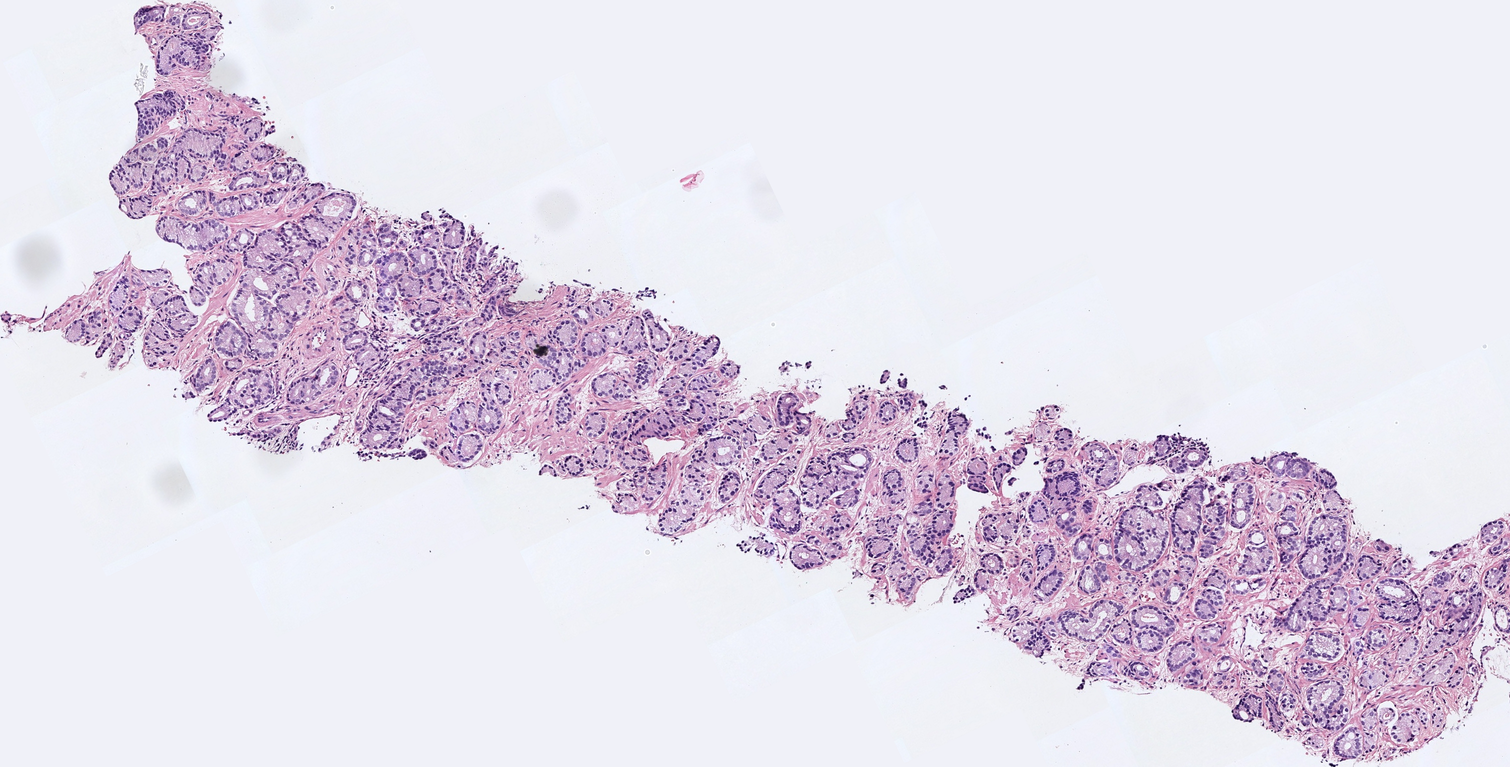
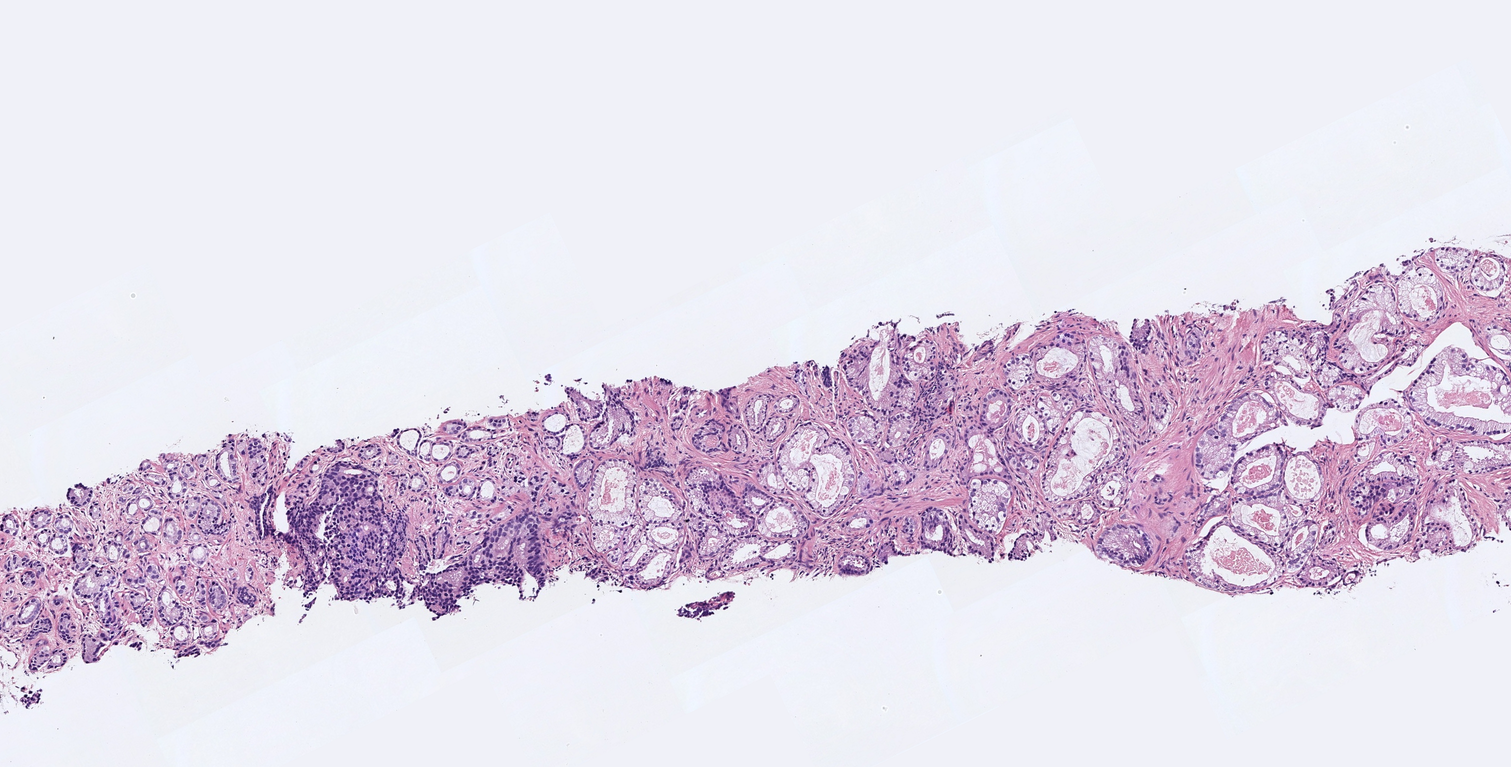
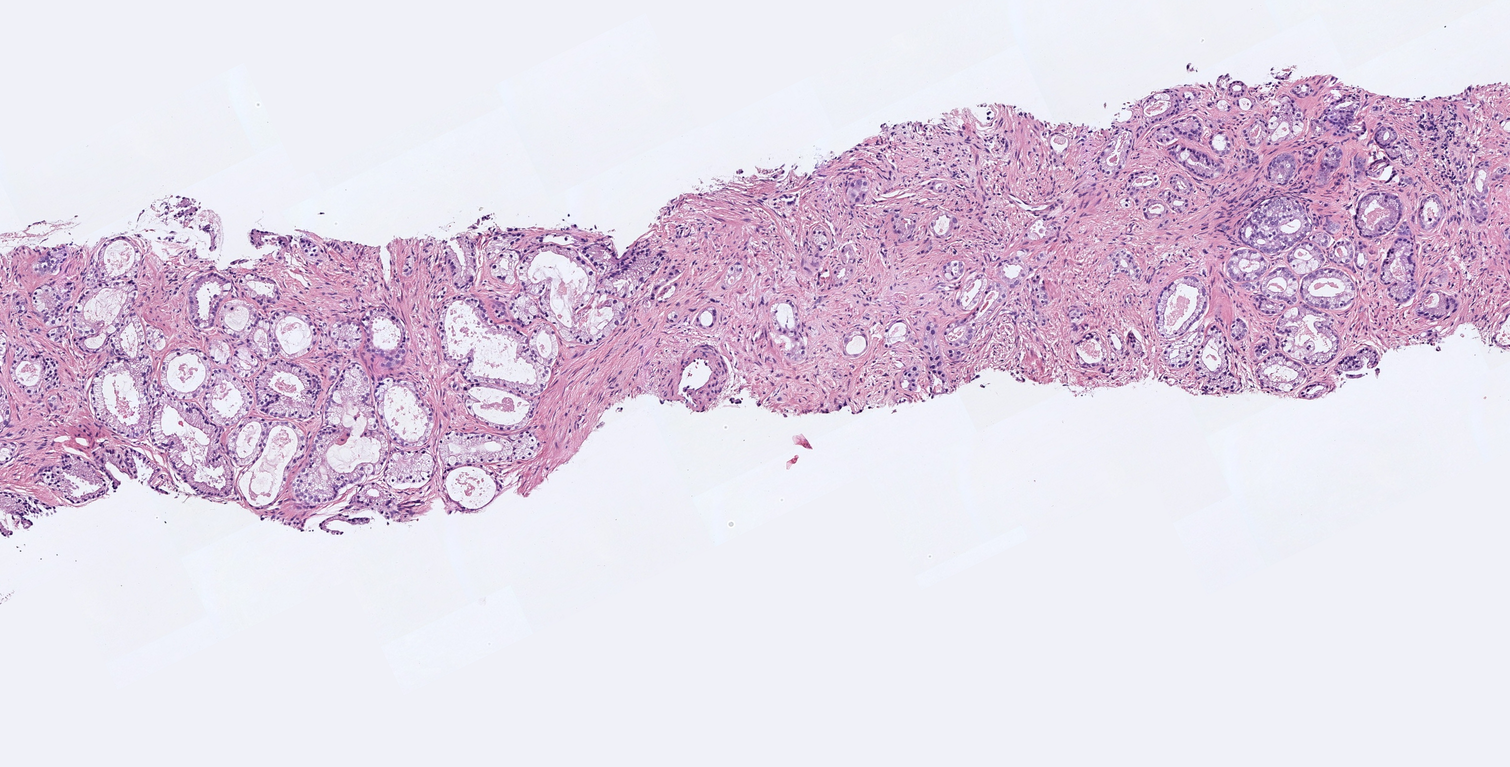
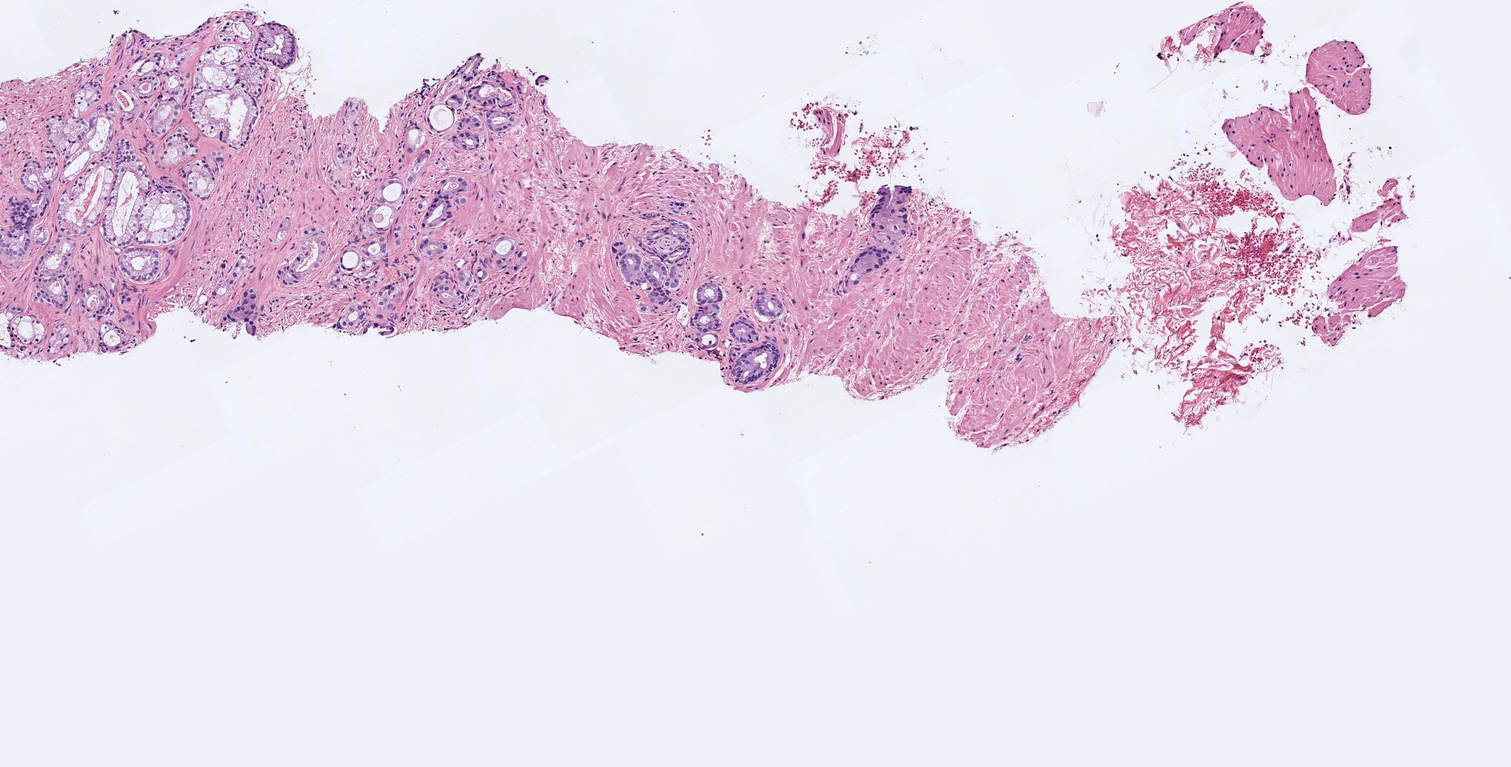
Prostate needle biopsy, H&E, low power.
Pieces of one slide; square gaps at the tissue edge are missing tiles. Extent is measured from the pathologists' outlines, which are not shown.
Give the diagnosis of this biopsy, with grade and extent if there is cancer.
Adenocarcinoma of the prostate. The tumor in these pieces is Gleason patterns 3 and 4 and involves about 20% of the tissue.
The biopsy was reported as Gleason score 4+3=7, grade group 3.
Cribriform pattern 4 is present.